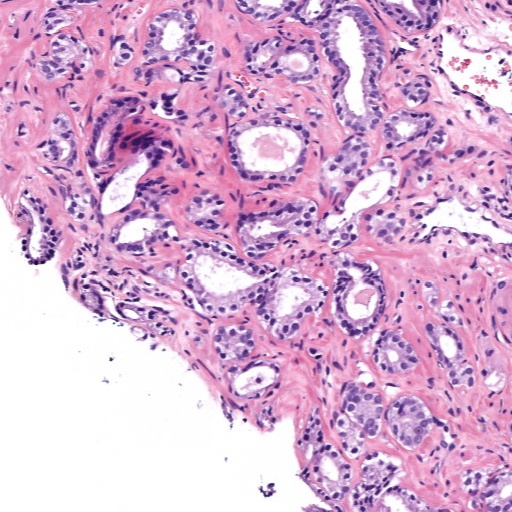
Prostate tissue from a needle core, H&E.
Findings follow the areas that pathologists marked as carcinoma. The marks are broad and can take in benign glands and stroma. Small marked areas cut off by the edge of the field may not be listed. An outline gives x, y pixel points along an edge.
Adenocarcinoma of the prostate, Gleason pattern 3 in about 30% of the tissue.
Pattern 3:
(162, 0) (140, 59) (144, 66) (191, 61) (180, 97) (191, 120) (193, 175) (151, 207) (112, 221) (111, 244) (133, 255) (182, 239) (180, 218) (194, 195) (221, 189) (245, 257) (261, 261) (287, 235) (315, 229) (331, 261) (328, 316) (341, 333) (368, 341) (383, 370) (418, 375) (427, 361) (440, 368) (463, 361) (470, 352) (465, 336) (424, 314) (362, 241) (365, 219) (406, 192) (405, 158) (440, 124) (421, 106) (390, 101) (389, 44) (439, 27) (446, 0) (352, 0) (341, 7) (341, 0); excluding (320, 26) (322, 56) (331, 70) (331, 100) (336, 120) (344, 130) (366, 140) (375, 153) (375, 158) (346, 184) (323, 213) (318, 196) (303, 190) (297, 180) (305, 170) (314, 144) (312, 128) (307, 120) (295, 112) (278, 109) (254, 115) (236, 126) (233, 119) (223, 115) (213, 105) (211, 93) (221, 79) (278, 73) (298, 88) (311, 85) (319, 75) (316, 36)